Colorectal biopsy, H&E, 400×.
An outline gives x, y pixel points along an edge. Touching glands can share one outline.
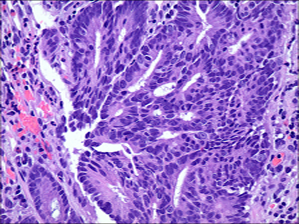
Tumor epithelium:
(33, 165) (28, 187) (44, 223) (82, 223) (81, 218) (68, 207) (57, 181) (46, 169)
(43, 30) (37, 47) (69, 87) (71, 129) (100, 118) (78, 178) (117, 223) (244, 223) (282, 26) (271, 0) (177, 0) (145, 42) (145, 0) (94, 0)
This is adenocarcinoma.